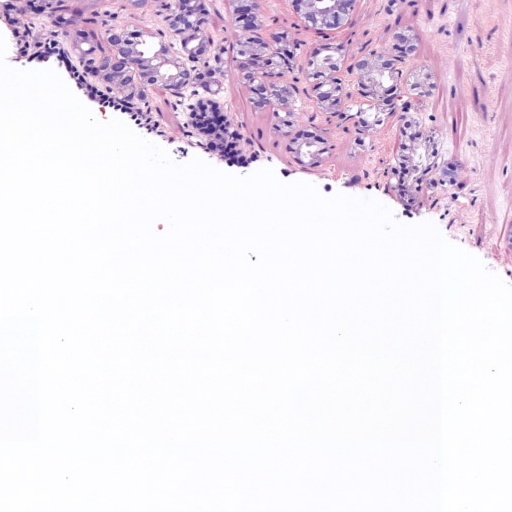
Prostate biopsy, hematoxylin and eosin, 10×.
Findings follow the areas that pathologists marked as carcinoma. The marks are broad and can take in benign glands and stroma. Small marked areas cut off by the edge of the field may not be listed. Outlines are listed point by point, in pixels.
Prostatic adenocarcinoma, Gleason pattern 4 in about 60% and pattern 3 in under 5% of the tissue.
Pattern 4:
29,6 38,26 82,75 179,143 178,114 192,100 226,104 254,143 274,155 285,152 316,117 359,161 375,161 389,145 392,198 413,218 432,215 484,179 481,164 448,151 441,116 450,75 438,63 416,65 423,41 411,27 383,31 354,48 306,38 271,0 35,0
Pattern 3:
279,0 296,26 319,35 346,31 362,7 362,0